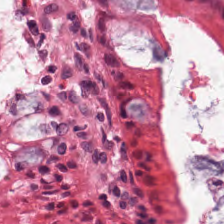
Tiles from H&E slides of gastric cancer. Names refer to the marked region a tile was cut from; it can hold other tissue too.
Normal gastric mucosa.
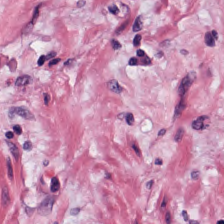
Stroma.
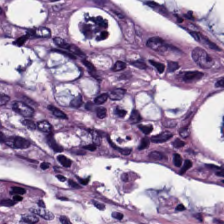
Tumor epithelium.
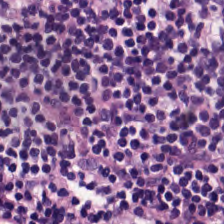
Lymphocyte aggregate.
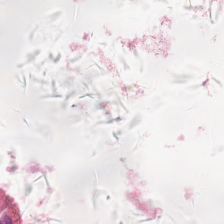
Mucin.
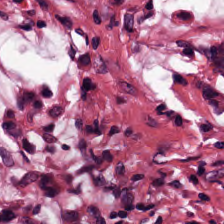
Tumor epithelium.